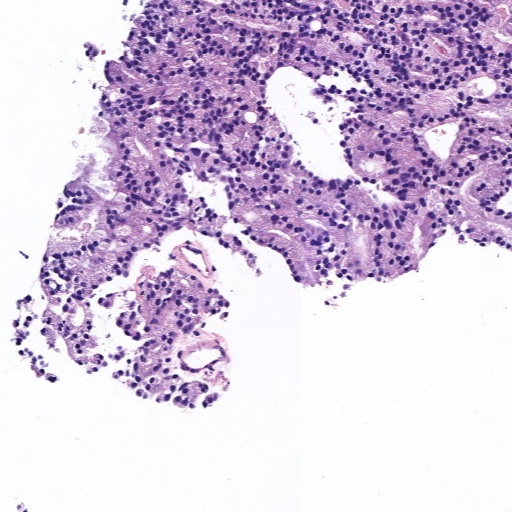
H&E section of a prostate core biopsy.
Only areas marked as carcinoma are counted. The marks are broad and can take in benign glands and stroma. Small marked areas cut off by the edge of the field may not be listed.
Diagnosis: prostatic adenocarcinoma
Gleason pattern 4: about 60% of the tissue
Cribriform glands are present.